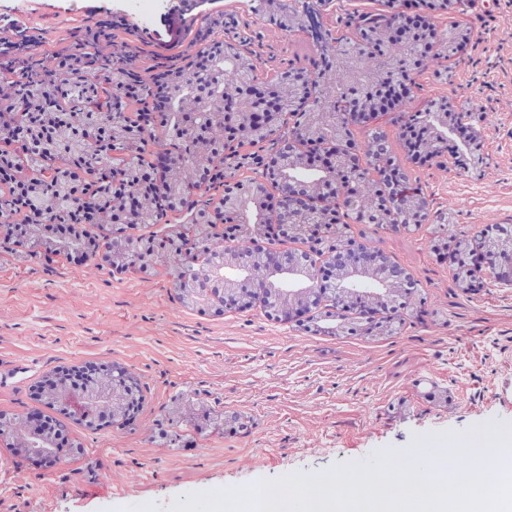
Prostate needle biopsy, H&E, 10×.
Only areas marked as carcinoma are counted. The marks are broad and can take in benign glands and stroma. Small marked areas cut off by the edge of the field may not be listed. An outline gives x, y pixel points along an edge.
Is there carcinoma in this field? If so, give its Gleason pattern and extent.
Yes: adenocarcinoma, Gleason pattern 4.
Pattern 4 in about 75% of the tissue.
Pattern 4:
0,362 0,492 105,492 255,440 251,409 224,393 62,357
0,33 0,282 328,350 511,306 511,220 447,216 494,178 459,74 506,0 201,0 171,36